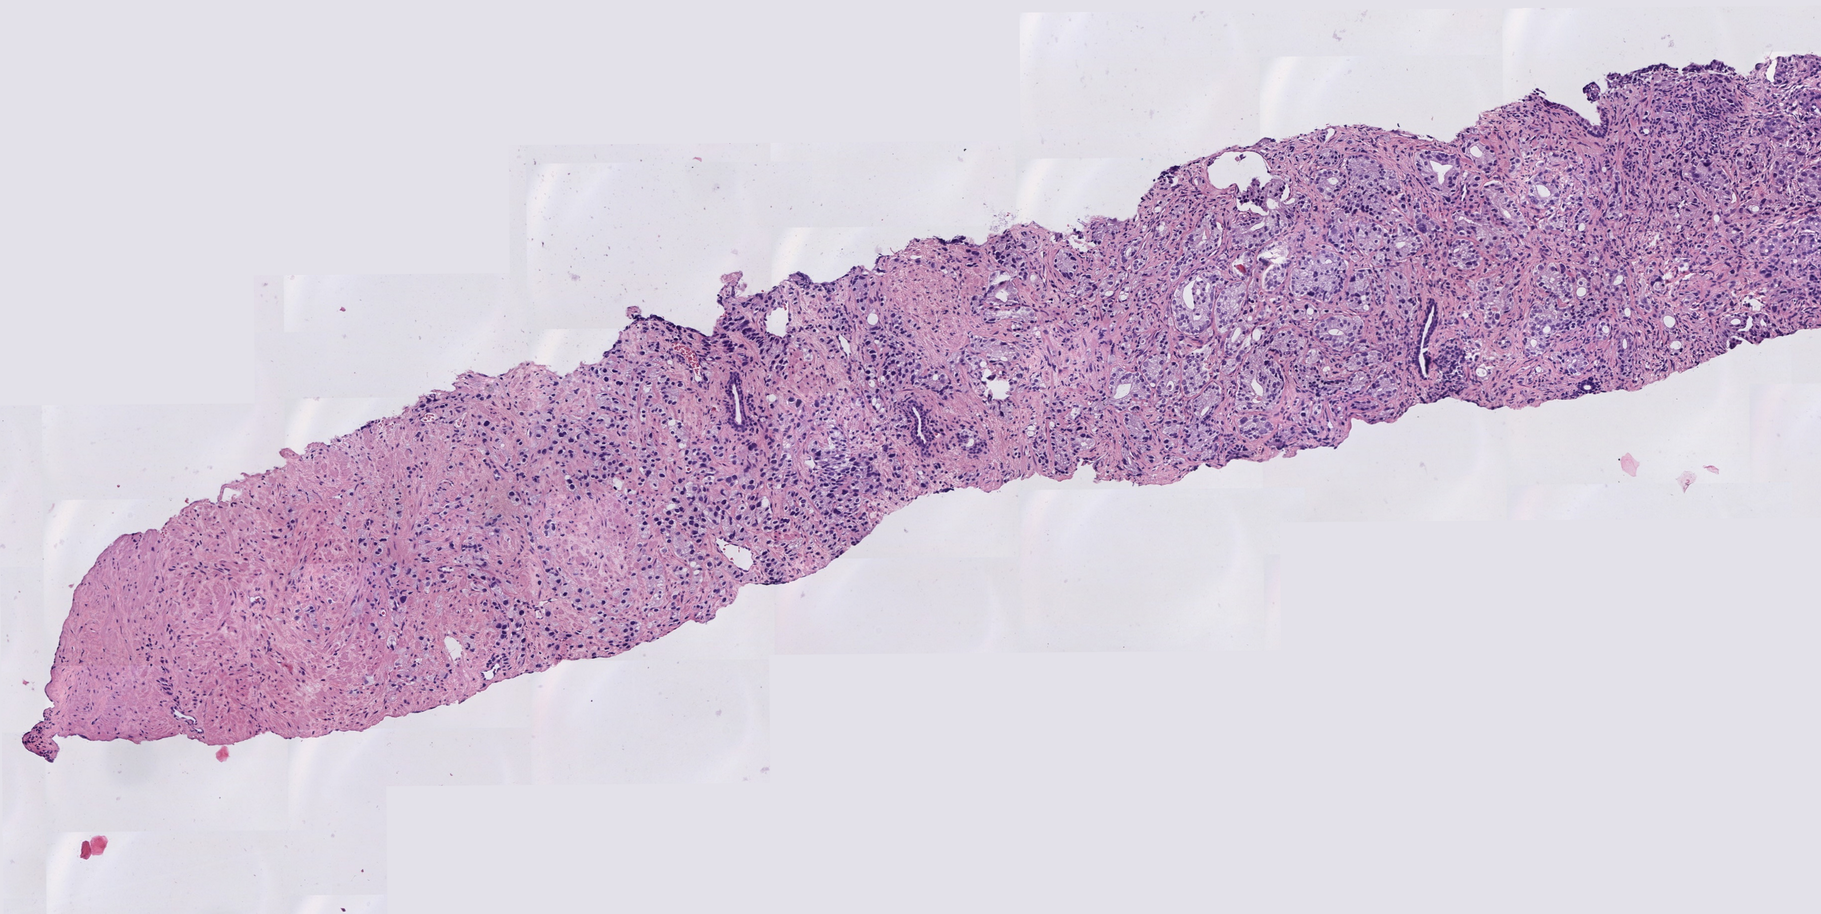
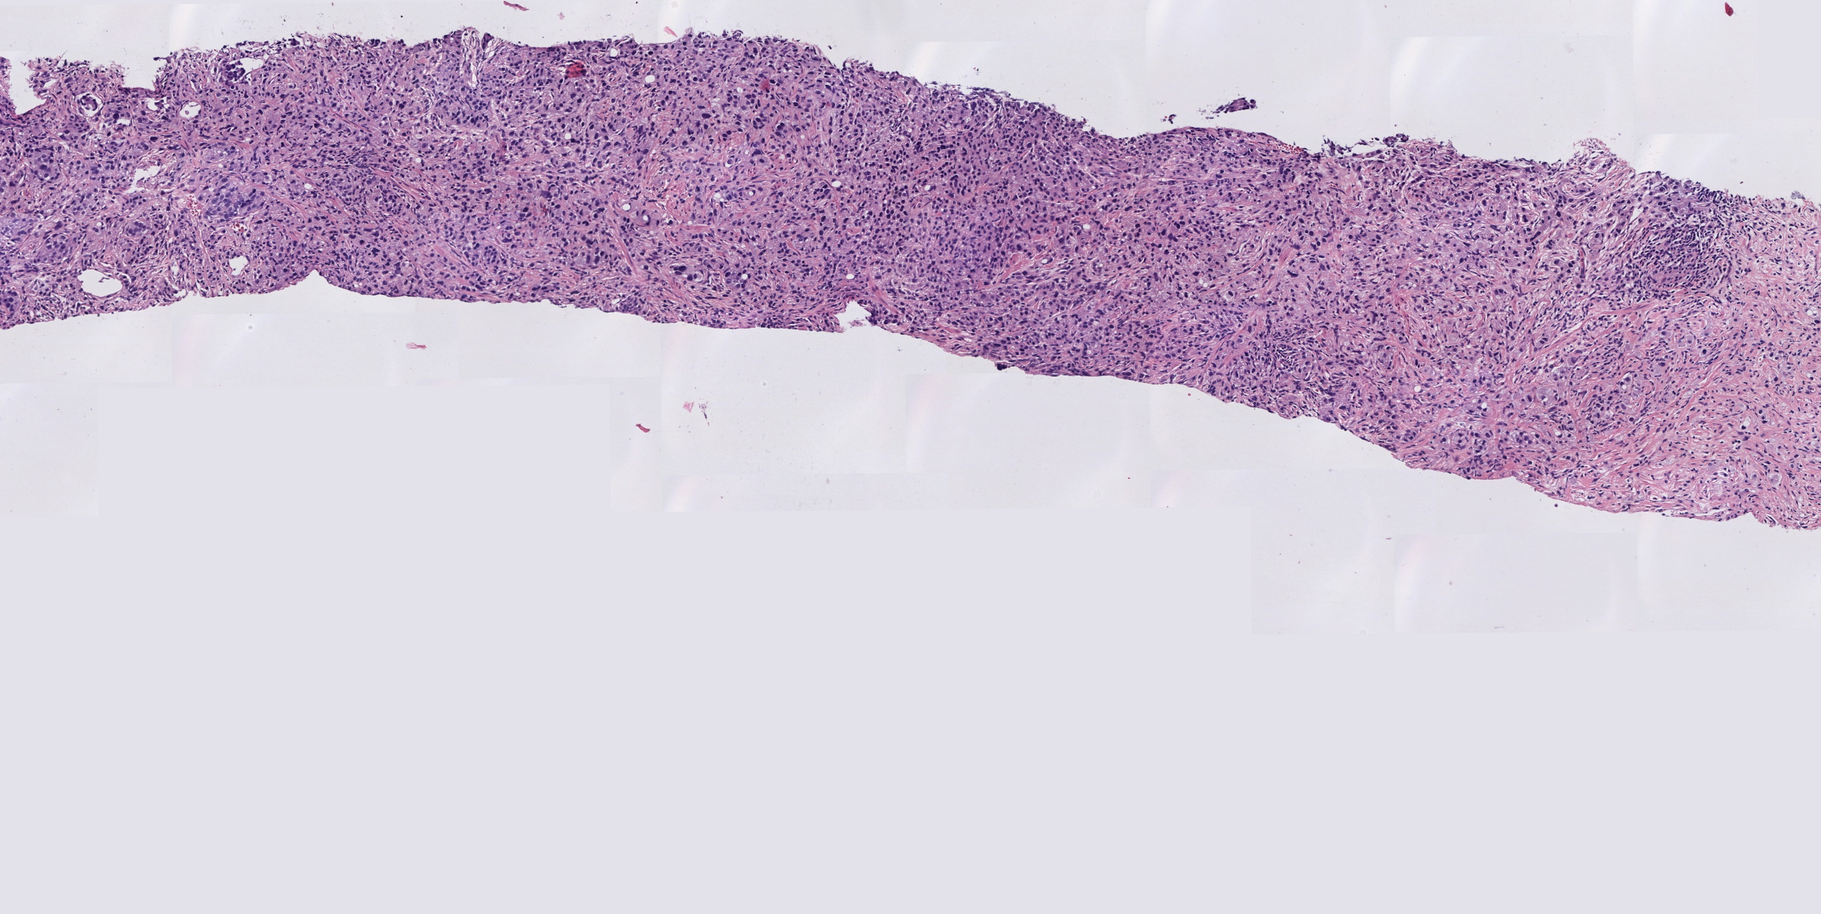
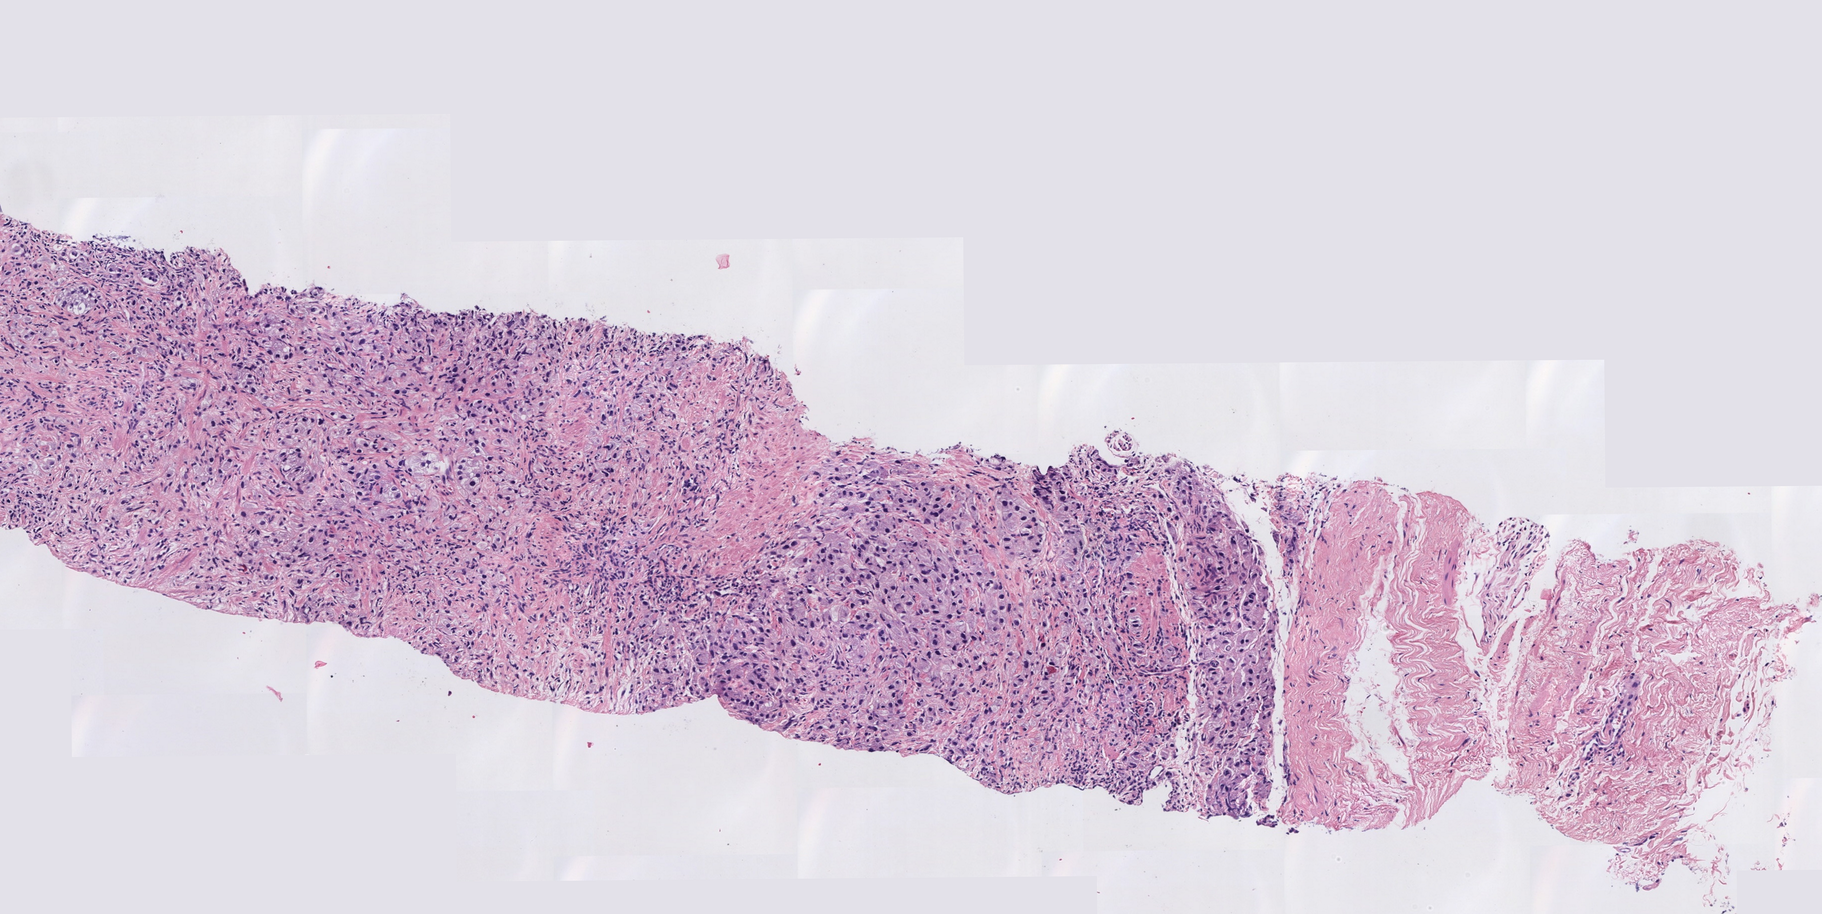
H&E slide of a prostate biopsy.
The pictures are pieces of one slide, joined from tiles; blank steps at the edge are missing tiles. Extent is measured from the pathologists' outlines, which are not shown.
Adenocarcinoma of the prostate, Gleason score 5+4=9, grade group 5.
Carcinoma involves about 75% of the tissue.